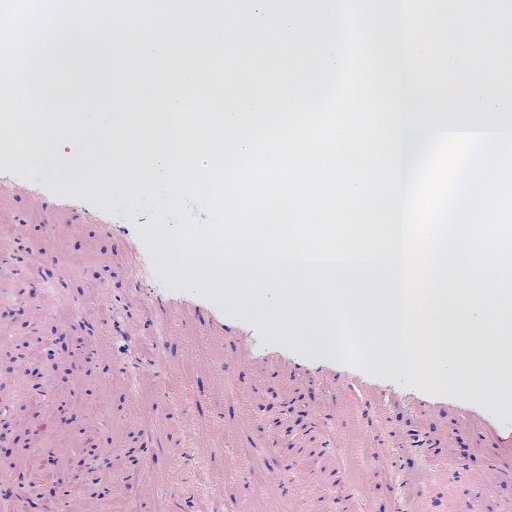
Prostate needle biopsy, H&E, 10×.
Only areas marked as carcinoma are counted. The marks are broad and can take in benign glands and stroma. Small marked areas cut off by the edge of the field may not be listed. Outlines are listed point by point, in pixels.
Benign prostatic tissue; no carcinoma.